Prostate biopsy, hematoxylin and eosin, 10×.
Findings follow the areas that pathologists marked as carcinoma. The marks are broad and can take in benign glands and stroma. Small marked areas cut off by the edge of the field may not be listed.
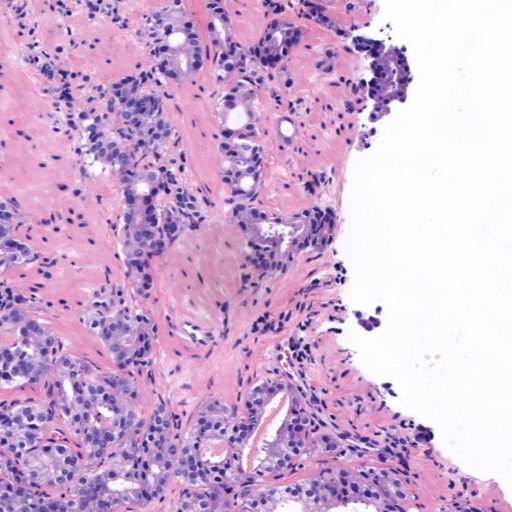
Prostatic adenocarcinoma, Gleason pattern 4 in about 85% of the tissue.
No cribriform glands.